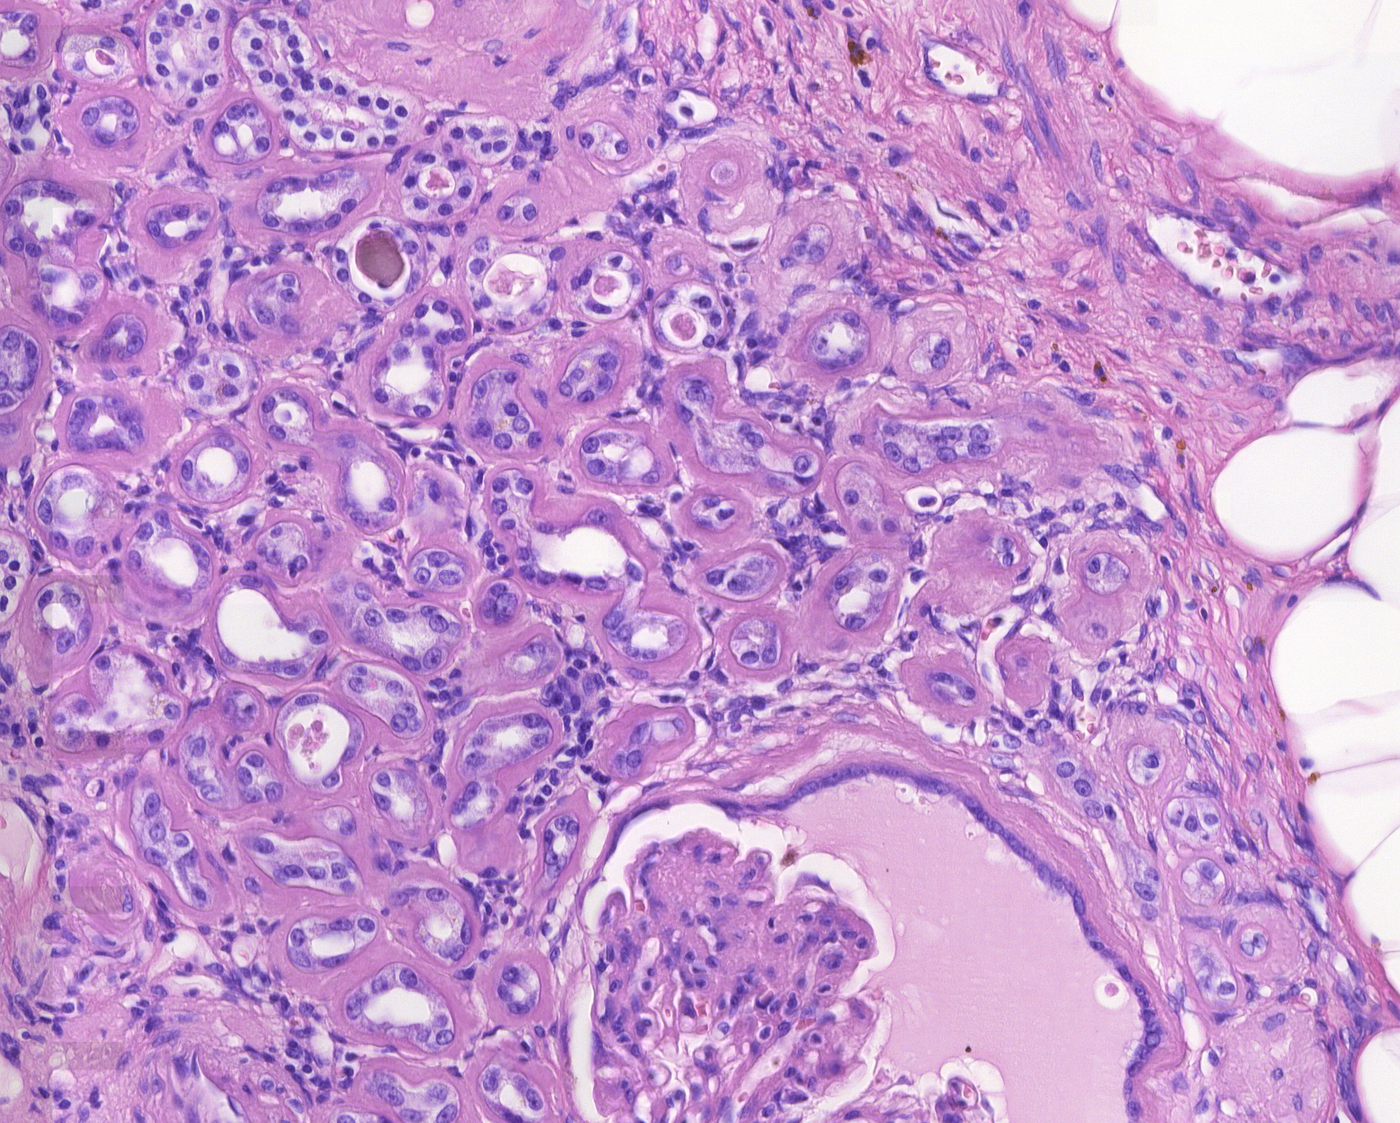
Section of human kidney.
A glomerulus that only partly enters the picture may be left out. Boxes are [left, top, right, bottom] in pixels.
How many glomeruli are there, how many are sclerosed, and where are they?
One non-sclerosed glomerulus.
Non-sclerosed:
- [549, 749, 1177, 1122] (cut by the edge)